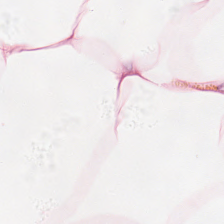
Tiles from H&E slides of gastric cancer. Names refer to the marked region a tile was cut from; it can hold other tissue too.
Tissue class: adipose tissue.